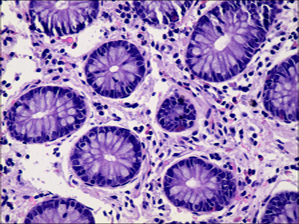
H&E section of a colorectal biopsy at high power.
Findings: bland colorectal crypts without dysplasia.